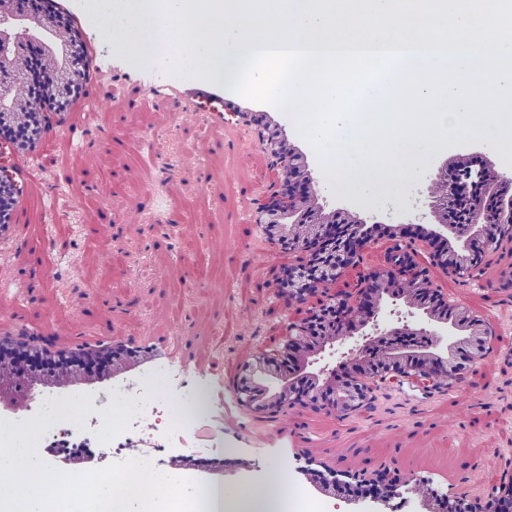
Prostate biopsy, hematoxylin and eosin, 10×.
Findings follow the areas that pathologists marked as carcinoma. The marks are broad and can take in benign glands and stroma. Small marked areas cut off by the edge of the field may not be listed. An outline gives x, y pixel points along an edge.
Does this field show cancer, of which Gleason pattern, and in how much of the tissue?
Benign prostatic tissue; no carcinoma.